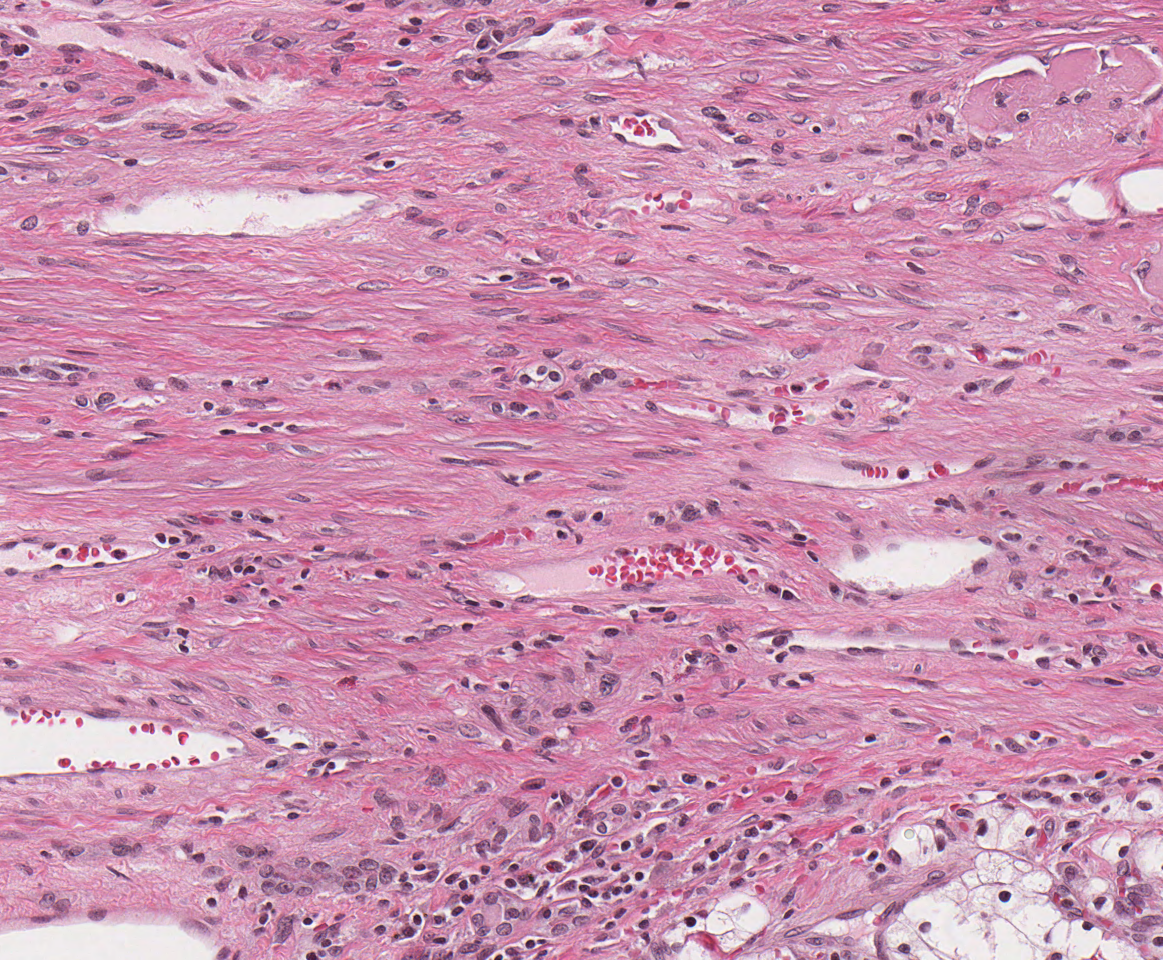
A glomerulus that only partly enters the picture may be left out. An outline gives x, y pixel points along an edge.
Kidney tissue section.
No glomeruli in this field.